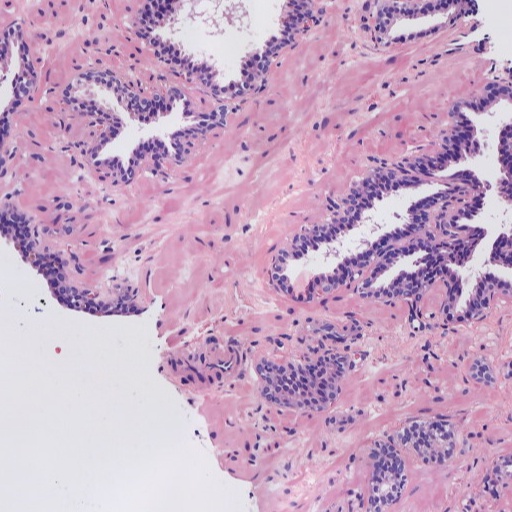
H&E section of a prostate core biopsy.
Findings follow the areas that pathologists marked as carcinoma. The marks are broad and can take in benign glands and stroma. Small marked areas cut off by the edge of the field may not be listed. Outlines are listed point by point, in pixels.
No carcinoma. Benign prostate.